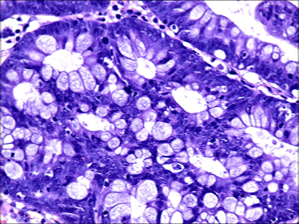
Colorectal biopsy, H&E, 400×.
This is high-grade dysplasia (intraepithelial neoplasia).